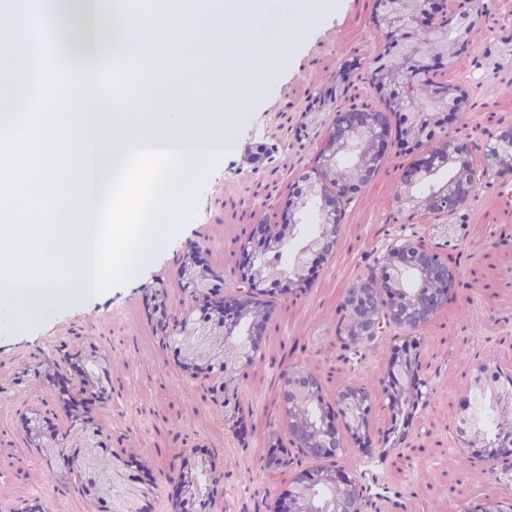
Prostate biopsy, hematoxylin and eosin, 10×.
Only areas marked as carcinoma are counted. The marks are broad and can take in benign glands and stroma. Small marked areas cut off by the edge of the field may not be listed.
Adenocarcinoma, Gleason pattern 3 in about 75% of the tissue.